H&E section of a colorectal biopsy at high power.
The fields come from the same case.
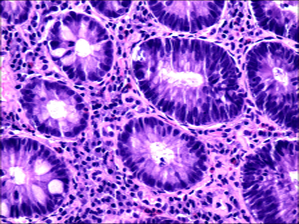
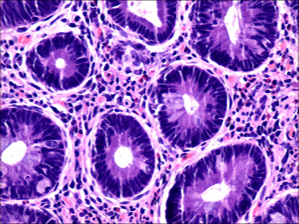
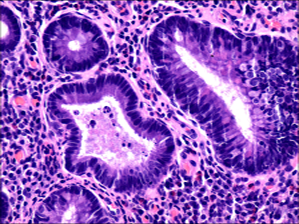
This is low-grade dysplasia (intraepithelial neoplasia).